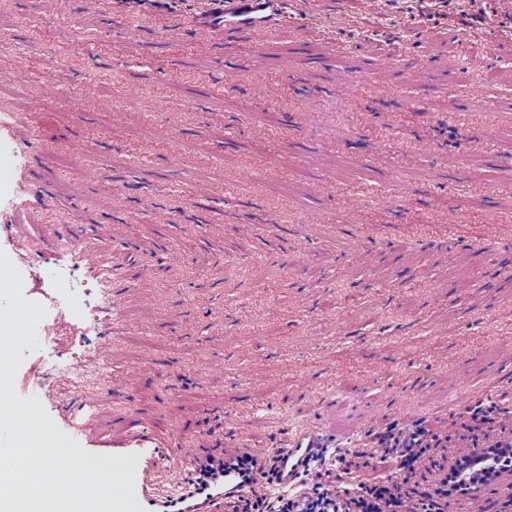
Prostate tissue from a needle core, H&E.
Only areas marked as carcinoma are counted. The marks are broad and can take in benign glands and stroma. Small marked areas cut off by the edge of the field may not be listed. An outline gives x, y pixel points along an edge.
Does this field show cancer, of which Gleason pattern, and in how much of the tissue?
Benign prostatic tissue; no carcinoma.